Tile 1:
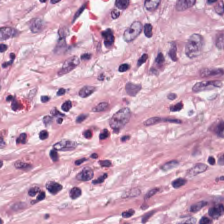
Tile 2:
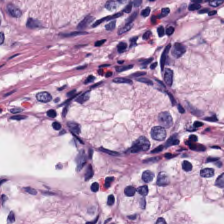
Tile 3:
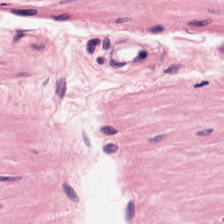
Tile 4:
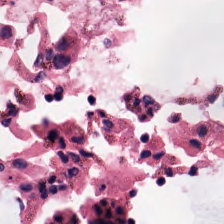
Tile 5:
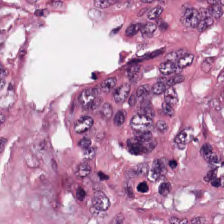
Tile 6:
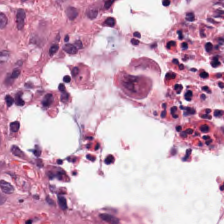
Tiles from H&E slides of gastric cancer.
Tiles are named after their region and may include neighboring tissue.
Tile 1: stroma.
Tile 2: normal mucosa.
Tile 3: muscle.
Tile 4: debris.
Tile 5: tumor epithelium.
Tile 6: debris.